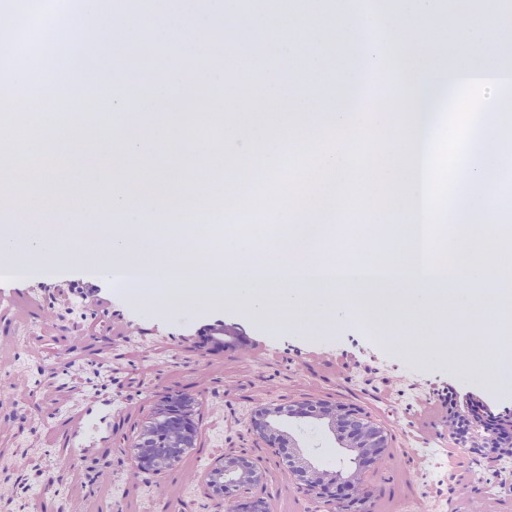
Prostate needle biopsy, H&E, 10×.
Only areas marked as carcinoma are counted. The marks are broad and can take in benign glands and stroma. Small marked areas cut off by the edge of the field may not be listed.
Adenocarcinoma of the prostate, Gleason pattern 3 in about 35% of the tissue.